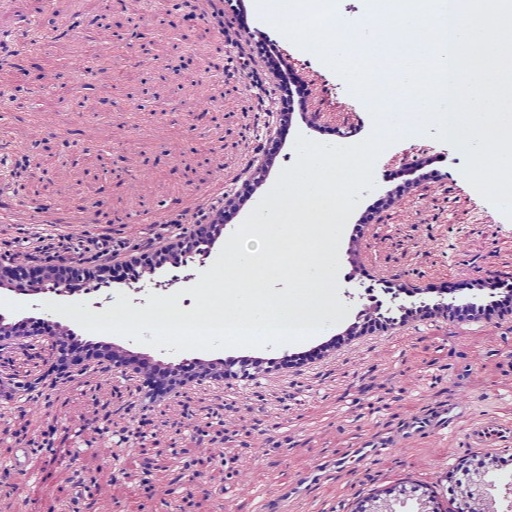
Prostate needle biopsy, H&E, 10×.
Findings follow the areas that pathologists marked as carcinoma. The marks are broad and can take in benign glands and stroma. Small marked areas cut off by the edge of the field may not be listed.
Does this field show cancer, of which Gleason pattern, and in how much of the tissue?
Benign prostatic tissue; no carcinoma.